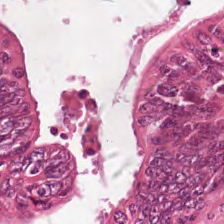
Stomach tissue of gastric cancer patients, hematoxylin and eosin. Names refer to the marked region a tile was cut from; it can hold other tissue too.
Tissue type: tumor epithelium.
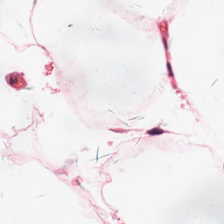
Tissue type: adipose tissue.
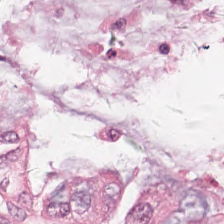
Tissue type: mucus.
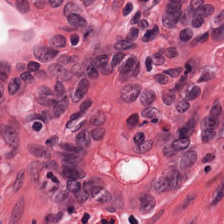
Tissue type: tumor epithelium.